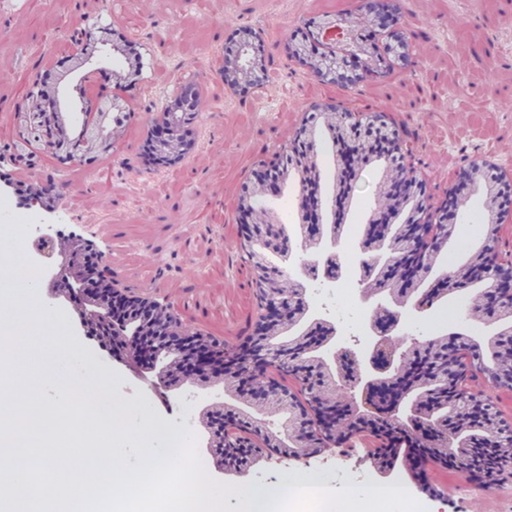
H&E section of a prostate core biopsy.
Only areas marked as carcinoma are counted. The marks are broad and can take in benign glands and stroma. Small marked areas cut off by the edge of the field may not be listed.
Adenocarcinoma, Gleason pattern 3 in about 15% of the tissue.